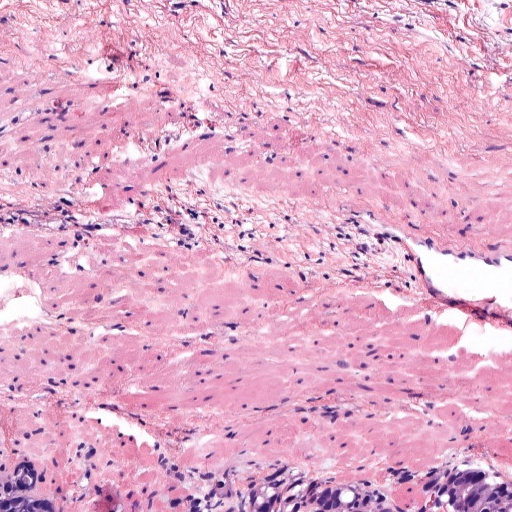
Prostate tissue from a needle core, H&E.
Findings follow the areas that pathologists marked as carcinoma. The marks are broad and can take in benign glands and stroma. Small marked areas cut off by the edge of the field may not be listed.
Diagnosis: adenocarcinoma of the prostate
Gleason pattern 4: under 5% of the tissue